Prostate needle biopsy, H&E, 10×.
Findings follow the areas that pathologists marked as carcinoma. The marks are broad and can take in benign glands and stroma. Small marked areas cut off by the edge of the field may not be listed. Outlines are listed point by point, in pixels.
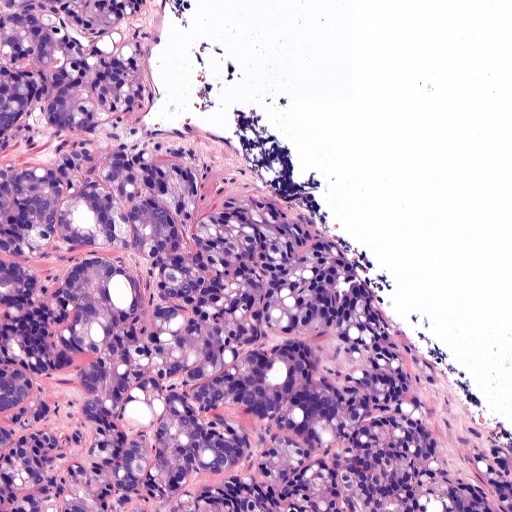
Diagnosis: prostatic adenocarcinoma
Gleason pattern 4: about 50% of the tissue
Pattern 4:
344,252 328,236 307,243 305,219 247,193 206,212 186,245 154,264 149,328 141,336 147,309 141,281 103,255 72,264 36,305 1,312 0,494 42,491 62,446 55,430 24,434 1,416 31,401 40,377 89,353 74,385 91,397 81,416 104,433 84,461 112,472 127,506 168,506 202,476 195,471 205,414 225,417 218,412 226,402 283,437 322,446 344,401 319,380 315,349 296,339 354,311 358,281
0,61 0,159 10,149 13,129 41,89 40,80 30,73
495,510 475,488 436,474 429,430 403,414 391,411 371,415 351,430 344,443 350,455 344,463 345,480 335,460 329,459 304,469 282,491 275,492 262,474 242,470 248,463 209,476 226,477 194,491 180,511 430,511 431,507 437,507 438,511